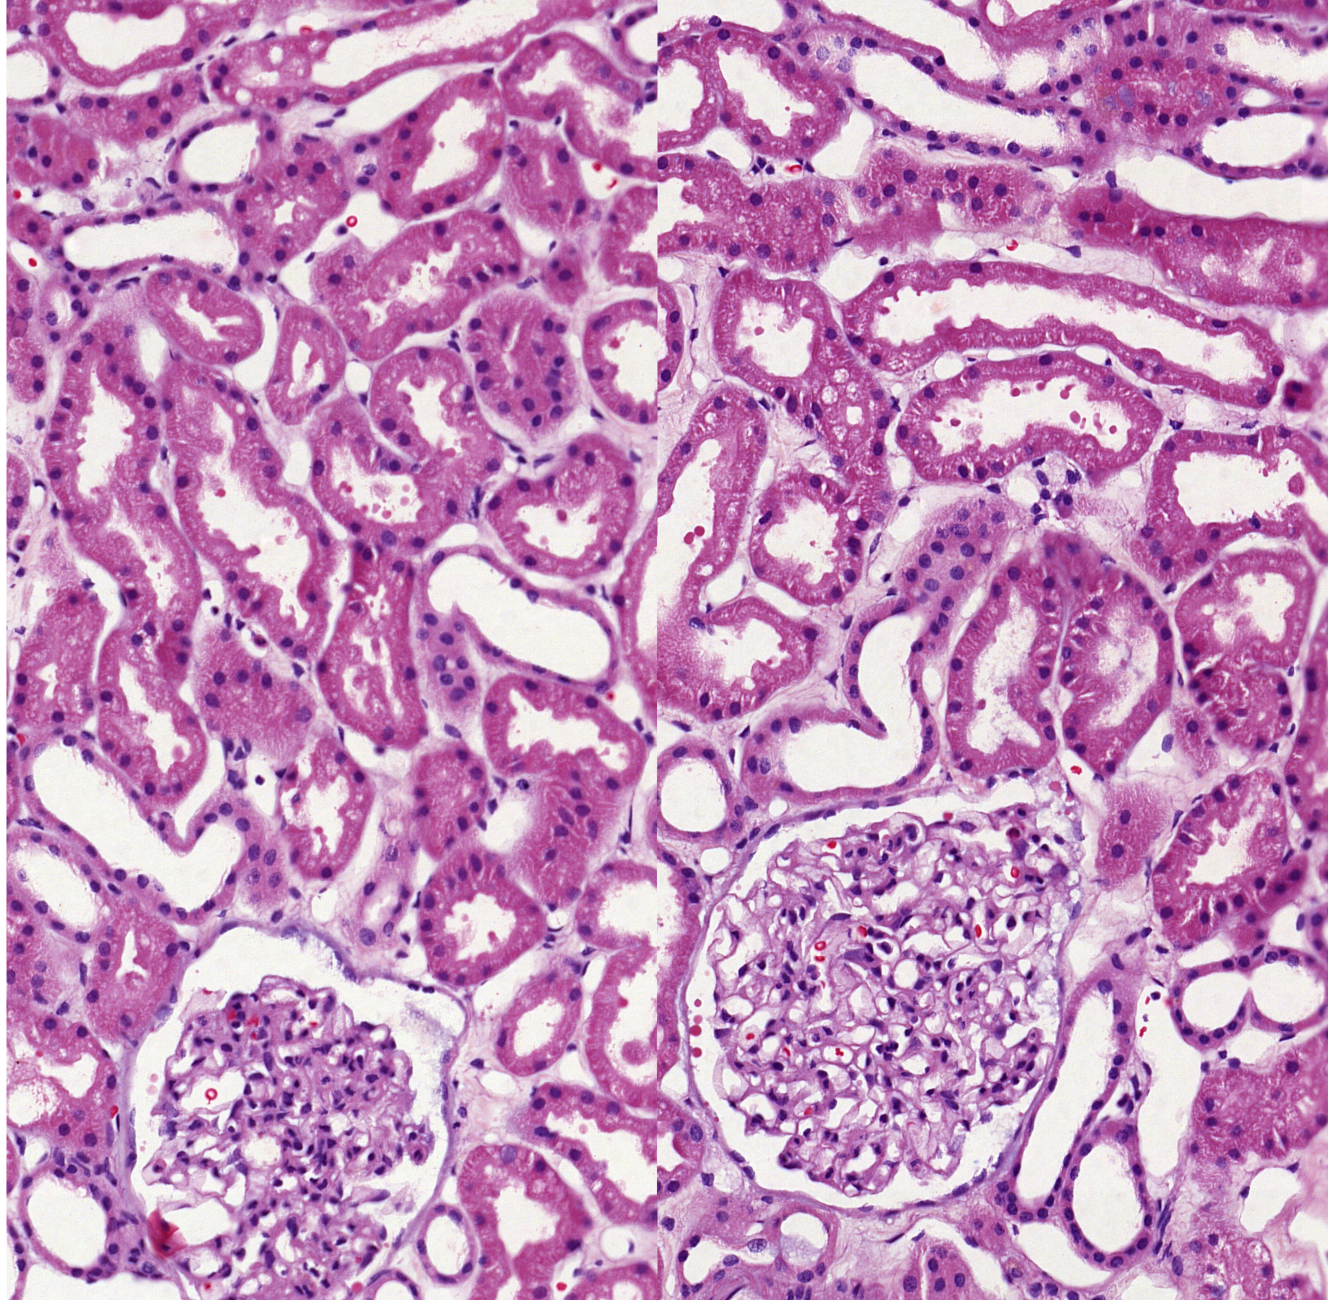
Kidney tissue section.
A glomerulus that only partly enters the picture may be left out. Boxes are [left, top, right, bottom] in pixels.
2 glomeruli, none sclerosed.
Normal:
- [109, 920, 459, 1299] (cut by the edge)
- [681, 766, 1079, 1239]